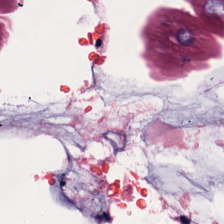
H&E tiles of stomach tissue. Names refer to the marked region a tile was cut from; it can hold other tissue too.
Mucus.
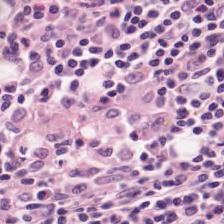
Lymphocyte aggregate.
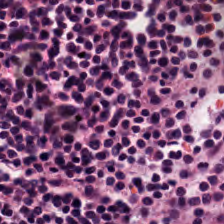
Lymphocyte aggregate.
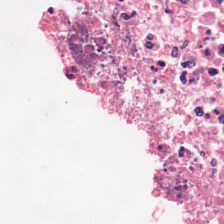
Debris.
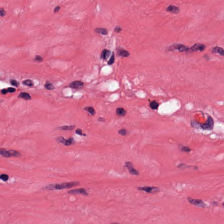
Muscle.
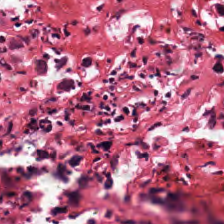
Debris.